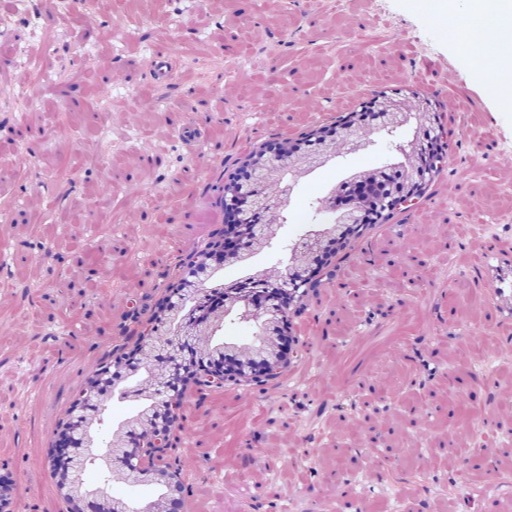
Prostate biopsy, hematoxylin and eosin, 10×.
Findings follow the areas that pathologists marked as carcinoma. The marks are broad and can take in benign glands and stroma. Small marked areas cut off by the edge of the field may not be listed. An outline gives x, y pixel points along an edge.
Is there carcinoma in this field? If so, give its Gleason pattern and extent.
No carcinoma. Benign prostate.